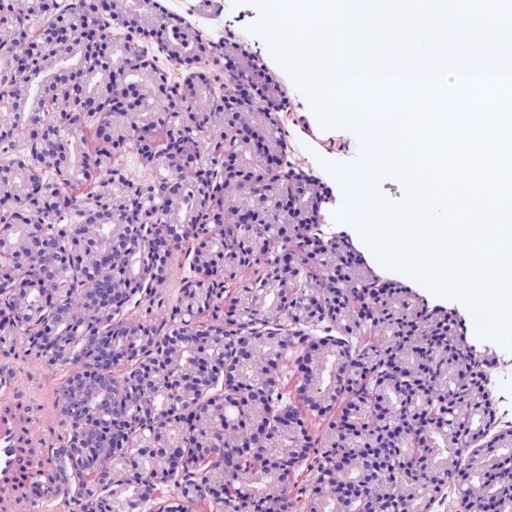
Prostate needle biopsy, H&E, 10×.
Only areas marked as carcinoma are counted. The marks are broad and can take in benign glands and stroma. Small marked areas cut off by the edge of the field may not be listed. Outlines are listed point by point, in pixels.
Diagnosis: prostatic adenocarcinoma
Gleason pattern 4: about 90% of the tissue
Pattern 4:
0,0 0,392 166,357 334,230 334,188 297,139 334,144 201,0
511,356 471,341 456,304 355,273 359,257 111,409 61,511 511,511 511,394 493,390